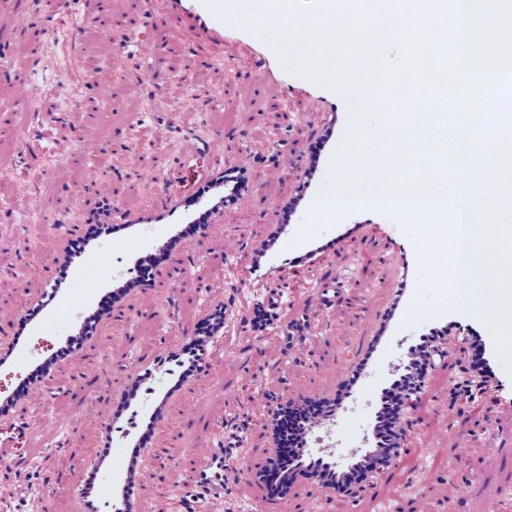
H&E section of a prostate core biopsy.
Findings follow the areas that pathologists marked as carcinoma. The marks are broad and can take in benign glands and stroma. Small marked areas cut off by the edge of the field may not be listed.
No carcinoma. Benign prostate.